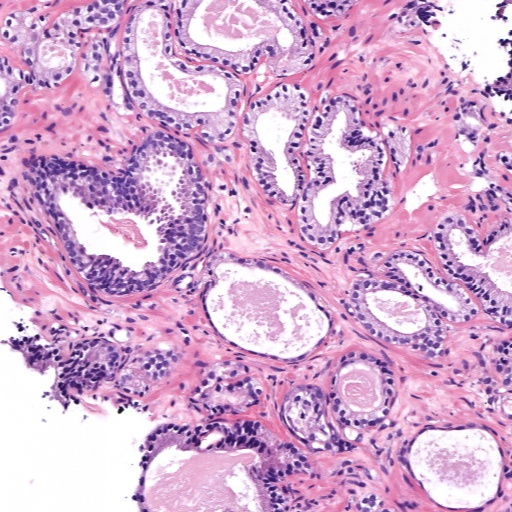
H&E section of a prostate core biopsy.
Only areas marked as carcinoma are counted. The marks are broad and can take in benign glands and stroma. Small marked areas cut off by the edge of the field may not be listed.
Diagnosis: adenocarcinoma of the prostate
Gleason pattern 3: about 40% of the tissue